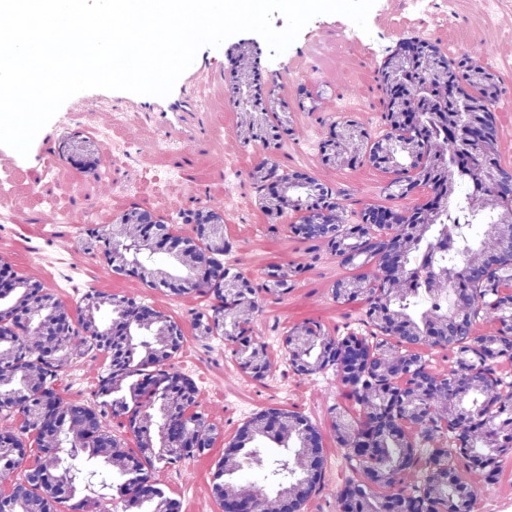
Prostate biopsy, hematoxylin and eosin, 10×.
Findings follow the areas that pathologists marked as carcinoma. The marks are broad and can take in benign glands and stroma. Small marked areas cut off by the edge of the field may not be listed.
Diagnosis: prostatic adenocarcinoma
Gleason pattern 3: about 25% of the tissue
Gleason pattern 4: about 10% of the tissue